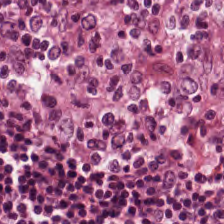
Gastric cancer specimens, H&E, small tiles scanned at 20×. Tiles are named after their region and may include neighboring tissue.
Lymphocyte aggregate.